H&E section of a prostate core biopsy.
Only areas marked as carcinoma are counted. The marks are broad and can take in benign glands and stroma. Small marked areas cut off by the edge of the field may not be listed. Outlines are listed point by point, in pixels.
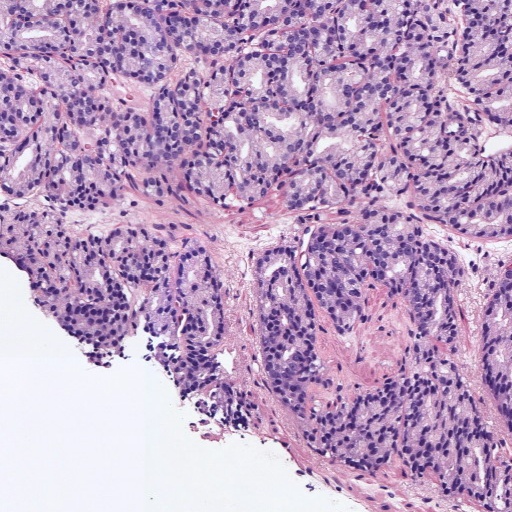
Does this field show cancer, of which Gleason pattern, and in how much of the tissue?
Yes: adenocarcinoma, Gleason pattern 4.
Pattern 4 in nearly all of the tissue.
Pattern 4:
0,0 0,261 84,361 141,339 203,443 278,446 357,511 511,511 511,0